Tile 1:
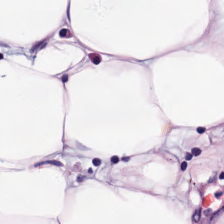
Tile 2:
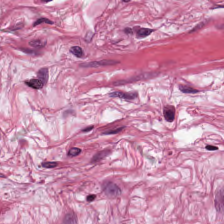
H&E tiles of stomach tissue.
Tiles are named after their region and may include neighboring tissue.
Tile 1: adipose tissue.
Tile 2: stroma.